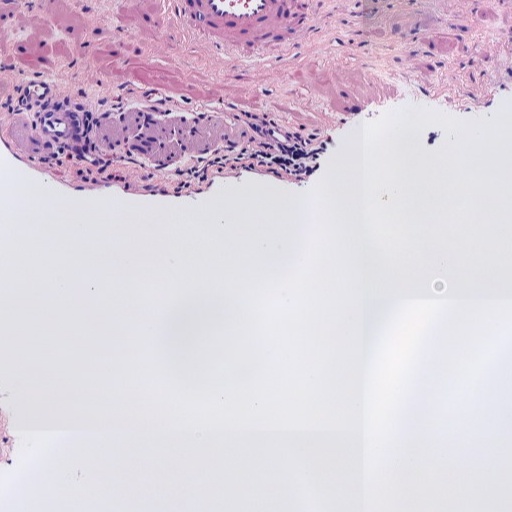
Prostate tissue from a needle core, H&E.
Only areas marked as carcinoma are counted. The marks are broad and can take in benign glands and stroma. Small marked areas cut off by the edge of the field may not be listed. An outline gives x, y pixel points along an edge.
Benign prostatic tissue; no carcinoma.